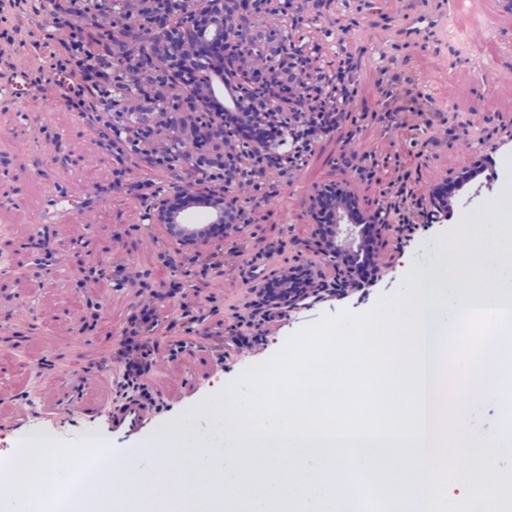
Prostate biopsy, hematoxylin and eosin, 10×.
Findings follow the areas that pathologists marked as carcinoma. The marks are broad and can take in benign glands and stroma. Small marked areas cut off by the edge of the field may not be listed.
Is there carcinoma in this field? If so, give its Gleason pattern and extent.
No carcinoma. Benign prostate.